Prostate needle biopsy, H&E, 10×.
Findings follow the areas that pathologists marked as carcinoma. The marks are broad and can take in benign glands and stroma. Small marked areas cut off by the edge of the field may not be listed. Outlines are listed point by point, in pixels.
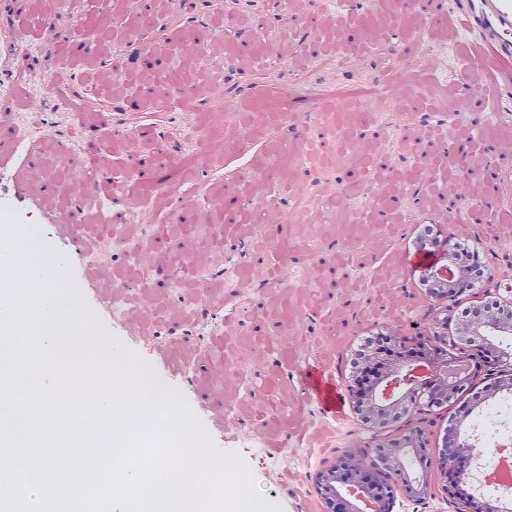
Diagnosis: prostatic adenocarcinoma
Gleason pattern 3: about 25% of the tissue
Pattern 3:
511,153 457,175 435,276 399,328 311,342 253,437 268,496 286,511 511,511 511,418 493,422 506,438 490,447 477,422 511,397